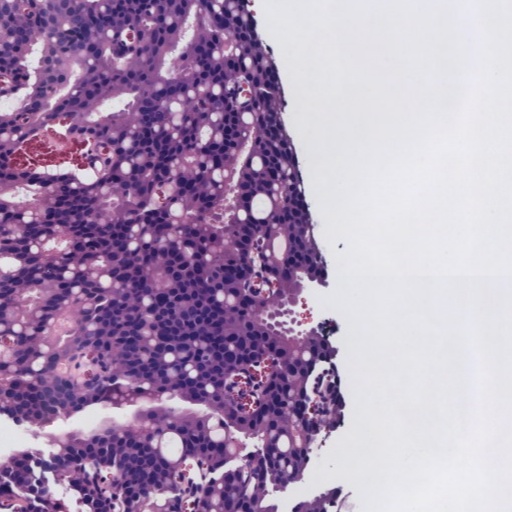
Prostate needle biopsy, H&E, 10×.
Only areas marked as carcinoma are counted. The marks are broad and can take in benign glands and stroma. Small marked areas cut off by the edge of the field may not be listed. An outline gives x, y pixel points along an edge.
Diagnosis: adenocarcinoma of the prostate
Gleason pattern 4: nearly all of the tissue
Cribriform glands are present.
Pattern 4:
(0, 0) (0, 421) (23, 434) (0, 511) (316, 511) (281, 496) (341, 427) (310, 303) (331, 273) (248, 1)